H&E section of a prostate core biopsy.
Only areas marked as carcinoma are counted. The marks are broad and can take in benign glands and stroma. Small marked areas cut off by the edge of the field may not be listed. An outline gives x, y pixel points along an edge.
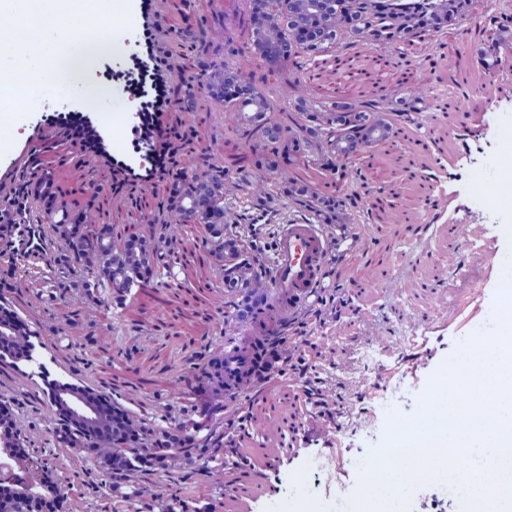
Adenocarcinoma of the prostate, Gleason pattern 4 in under 5% of the tissue.
Pattern 4:
236,0 247,38 272,65 301,57 306,48 332,36 362,36 395,45 452,34 479,0